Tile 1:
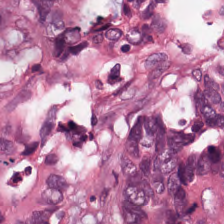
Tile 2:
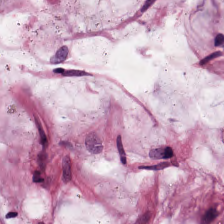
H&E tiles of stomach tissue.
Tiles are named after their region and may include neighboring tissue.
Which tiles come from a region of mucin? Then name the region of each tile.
Tile 2.
Tile 1: tumor epithelium.
Tile 2: mucin.